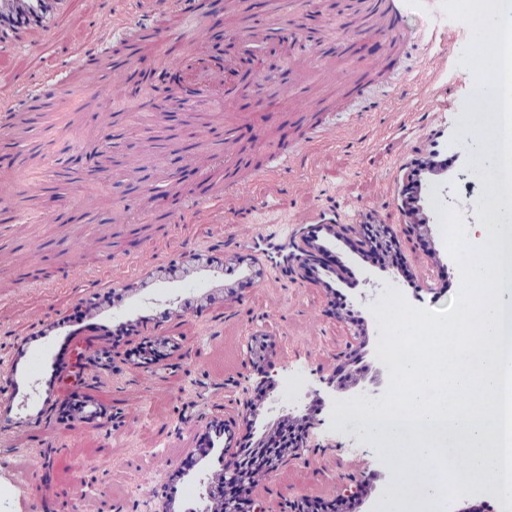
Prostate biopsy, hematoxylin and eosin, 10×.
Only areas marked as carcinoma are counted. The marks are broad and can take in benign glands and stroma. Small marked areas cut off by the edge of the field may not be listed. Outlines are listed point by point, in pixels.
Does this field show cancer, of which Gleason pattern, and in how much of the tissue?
No carcinoma. Benign prostate.